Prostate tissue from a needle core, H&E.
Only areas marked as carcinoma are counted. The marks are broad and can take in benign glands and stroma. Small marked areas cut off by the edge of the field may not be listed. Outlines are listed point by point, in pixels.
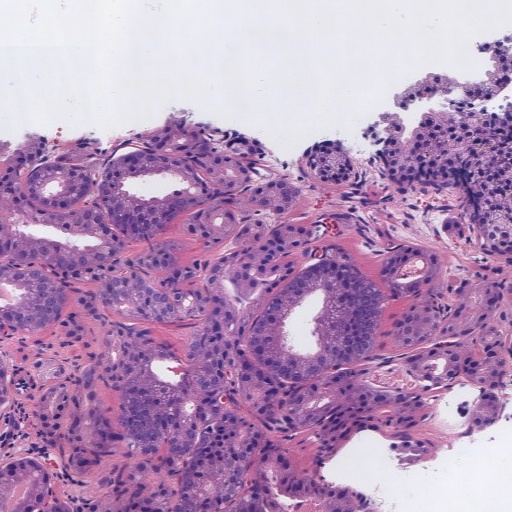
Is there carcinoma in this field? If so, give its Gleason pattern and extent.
Yes: adenocarcinoma of the prostate, Gleason pattern 3.
Pattern 3 in about 85% of the tissue.
Pattern 3:
0,153 0,511 346,511 340,435 443,444 510,401 511,271 343,144